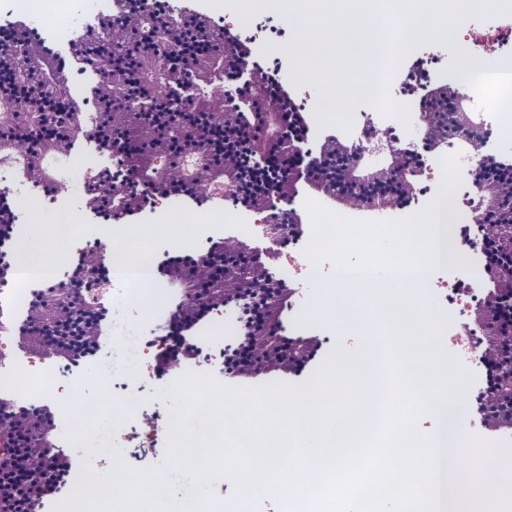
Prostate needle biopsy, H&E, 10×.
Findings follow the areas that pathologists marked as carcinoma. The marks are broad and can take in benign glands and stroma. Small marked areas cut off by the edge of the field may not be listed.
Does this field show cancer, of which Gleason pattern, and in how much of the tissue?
Yes: adenocarcinoma of the prostate, Gleason pattern 4.
Pattern 4 in about 15% of the tissue.
Cribriform pattern: absent.